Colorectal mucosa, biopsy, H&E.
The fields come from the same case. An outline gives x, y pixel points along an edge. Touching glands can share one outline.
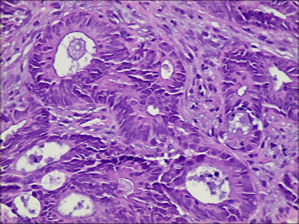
Tumor epithelium in the picture above:
(0, 149) (0, 184) (31, 189) (56, 223) (249, 223) (255, 208) (245, 166) (215, 149) (170, 159) (90, 135) (36, 132)
(44, 30) (33, 59) (40, 96) (72, 111) (111, 106) (129, 141) (165, 140) (184, 81) (180, 59) (166, 43) (159, 44) (160, 58) (150, 70) (118, 72) (128, 51) (99, 13) (81, 12); excluding (80, 31) (94, 42) (96, 51) (83, 70) (73, 75) (60, 77) (53, 67) (57, 46) (66, 34)
(239, 46) (226, 53) (228, 71) (224, 78) (230, 85) (226, 90) (226, 111) (251, 111) (255, 116) (255, 142) (277, 114) (285, 113) (298, 120) (298, 65) (263, 49)
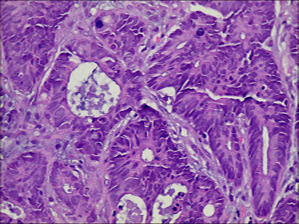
Tumor epithelium in the picture above:
(77, 35) (66, 49) (75, 51) (81, 61) (72, 62) (61, 53) (32, 103) (53, 126) (69, 123) (77, 138) (75, 145) (91, 159) (97, 159) (111, 128) (123, 118) (130, 118) (109, 152) (110, 166) (105, 175) (107, 223) (111, 223) (116, 202) (127, 193) (145, 201) (148, 223) (156, 196) (173, 182) (188, 189) (172, 201) (175, 210) (182, 210) (174, 223) (217, 223) (225, 205) (223, 192) (216, 183) (190, 171) (165, 131) (160, 113) (145, 104) (137, 107) (141, 73) (109, 57) (90, 38)
(149, 70) (155, 90) (197, 86) (281, 101) (276, 66) (261, 47) (275, 17) (274, 0) (194, 0)
(179, 92) (173, 112) (182, 112) (209, 141) (231, 193) (237, 196) (250, 189) (255, 214) (268, 221) (280, 197) (291, 122) (283, 106)
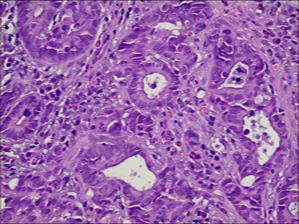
Tumor epithelium in the picture above:
(43, 97) (35, 92) (26, 95) (7, 116) (0, 118) (0, 137) (19, 139) (29, 132) (34, 132) (40, 124)
(16, 0) (16, 29) (33, 63) (62, 69) (93, 48) (102, 17) (98, 0)
(77, 155) (74, 169) (83, 187) (131, 223) (207, 223) (209, 195) (195, 190) (182, 169) (169, 167) (147, 134) (91, 134)
(207, 0) (184, 0) (164, 12) (150, 11) (119, 44) (121, 58) (134, 72) (130, 101) (141, 113) (158, 113) (176, 105) (196, 58) (190, 46) (180, 42) (200, 31) (211, 16)
(222, 30) (210, 37) (202, 77) (207, 101) (223, 113) (243, 148) (242, 155) (234, 153) (238, 178) (225, 181) (222, 189) (246, 223) (268, 223) (281, 158) (287, 154) (282, 111) (263, 61) (246, 40)
Impression: colorectal adenocarcinoma.